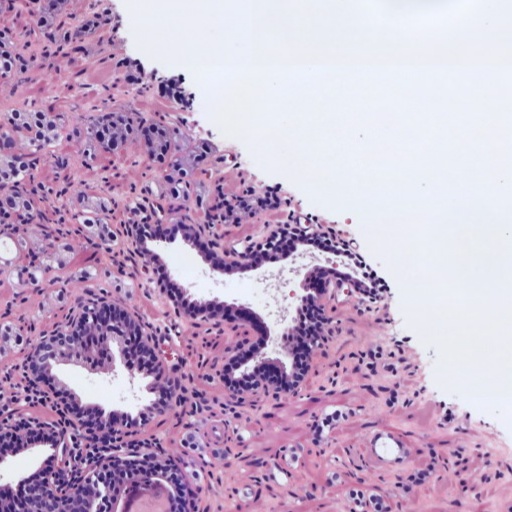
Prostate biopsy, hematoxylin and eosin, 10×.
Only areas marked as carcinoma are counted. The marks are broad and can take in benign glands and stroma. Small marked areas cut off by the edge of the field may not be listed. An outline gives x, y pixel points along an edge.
Diagnosis: adenocarcinoma of the prostate
Gleason pattern 4: about 5% of the tissue
Gleason pattern 5: under 5% of the tissue
No cribriform glands.
Pattern 4:
113,220 87,212 59,216 39,226 0,230 0,370 37,340 21,304 25,294 84,259 120,251 125,237
Pattern 5:
50,109 27,106 12,112 0,109 0,193 29,182 38,173 39,155 54,153 64,144 64,129
25,30 28,39 43,51 61,55 66,48 92,40 102,32 109,31 116,23 114,11 110,7 88,11 74,23 60,28 55,22 66,0 33,0